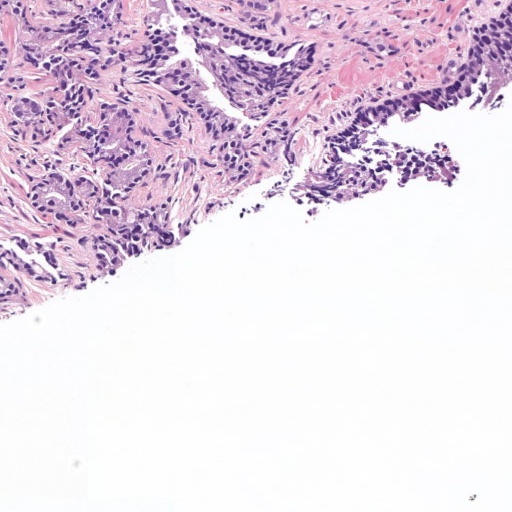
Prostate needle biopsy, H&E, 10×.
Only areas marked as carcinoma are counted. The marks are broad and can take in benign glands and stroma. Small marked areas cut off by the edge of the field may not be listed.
Prostatic adenocarcinoma, Gleason pattern 4 in about 30% of the tissue.
No cribriform glands.